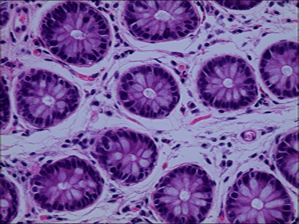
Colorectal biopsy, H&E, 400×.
Findings: bland colorectal crypts without dysplasia.